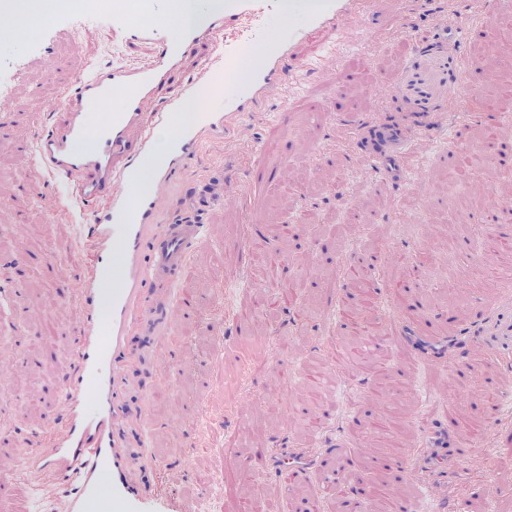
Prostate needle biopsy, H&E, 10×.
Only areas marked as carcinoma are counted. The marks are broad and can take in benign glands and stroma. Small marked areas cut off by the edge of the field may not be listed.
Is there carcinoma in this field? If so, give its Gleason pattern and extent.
Benign prostatic tissue; no carcinoma.